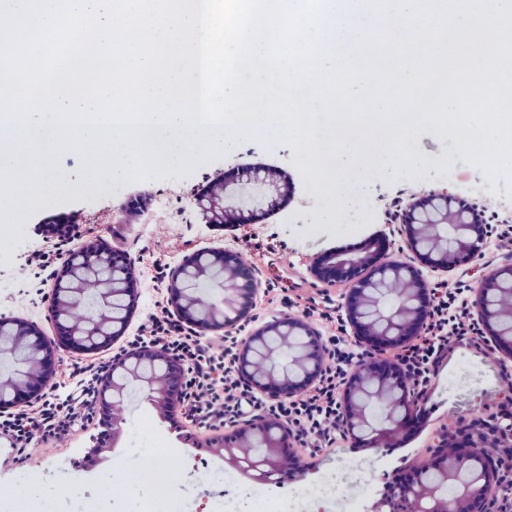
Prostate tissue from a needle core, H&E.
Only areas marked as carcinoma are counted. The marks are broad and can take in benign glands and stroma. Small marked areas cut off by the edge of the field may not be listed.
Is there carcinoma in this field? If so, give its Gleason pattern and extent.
Benign prostatic tissue; no carcinoma.